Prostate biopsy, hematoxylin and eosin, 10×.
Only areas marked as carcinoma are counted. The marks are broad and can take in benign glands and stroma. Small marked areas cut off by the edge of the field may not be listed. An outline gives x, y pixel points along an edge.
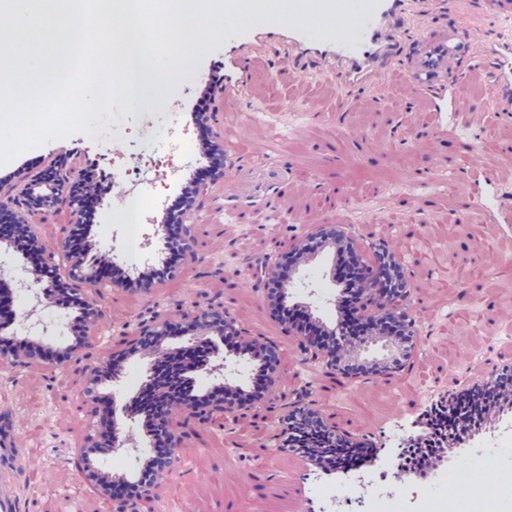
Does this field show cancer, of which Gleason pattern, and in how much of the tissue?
Benign prostatic tissue; no carcinoma.